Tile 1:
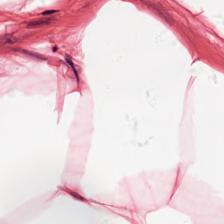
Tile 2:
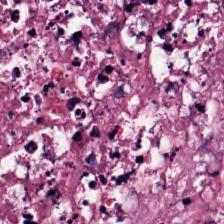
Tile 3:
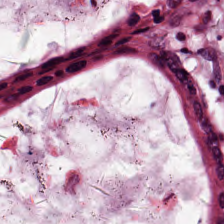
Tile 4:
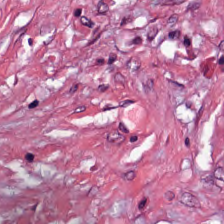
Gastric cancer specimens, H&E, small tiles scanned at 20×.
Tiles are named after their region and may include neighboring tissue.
Tile 1: adipose tissue.
Tile 2: debris.
Tile 3: mucus.
Tile 4: stroma.